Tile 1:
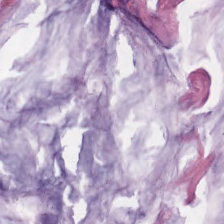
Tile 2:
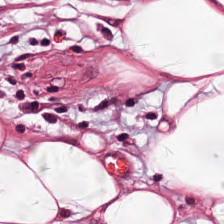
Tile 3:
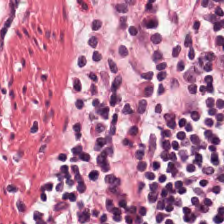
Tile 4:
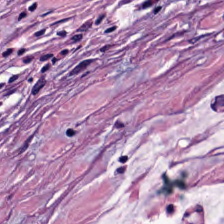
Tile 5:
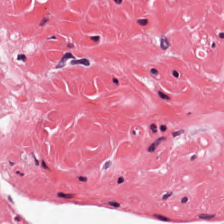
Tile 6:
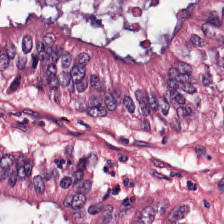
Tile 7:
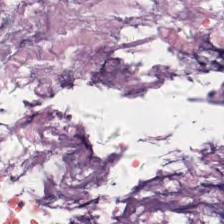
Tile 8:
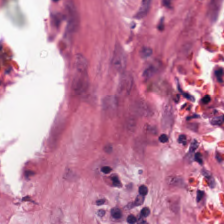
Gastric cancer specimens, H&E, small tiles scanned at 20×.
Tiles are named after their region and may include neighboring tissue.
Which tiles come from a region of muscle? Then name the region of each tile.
Tile 5.
Tile 1: mucus.
Tile 2: adipose tissue.
Tile 3: lymphocyte aggregate.
Tile 4: stroma.
Tile 5: muscle.
Tile 6: tumor epithelium.
Tile 7: mucus.
Tile 8: stroma.